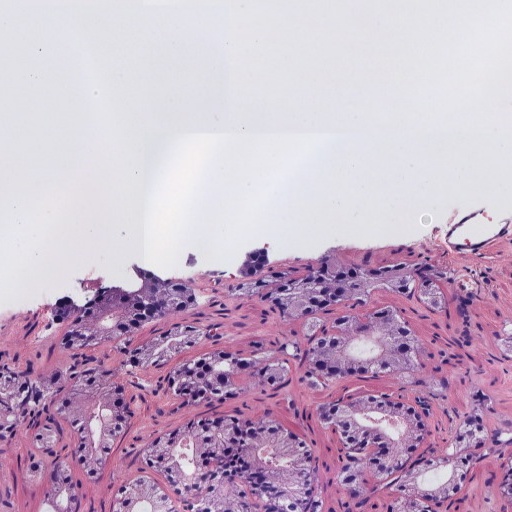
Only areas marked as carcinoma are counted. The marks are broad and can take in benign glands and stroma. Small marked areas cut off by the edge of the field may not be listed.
Prostate needle biopsy, H&E, 10×.
Diagnosis: adenocarcinoma of the prostate
Gleason pattern 4: about 80% of the tissue
No cribriform glands.